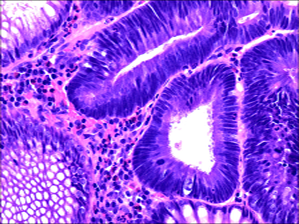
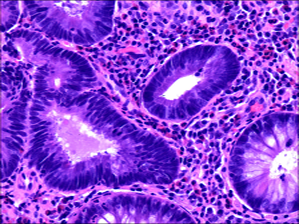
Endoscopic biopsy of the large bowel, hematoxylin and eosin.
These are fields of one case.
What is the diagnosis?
Low-grade intraepithelial neoplasia.